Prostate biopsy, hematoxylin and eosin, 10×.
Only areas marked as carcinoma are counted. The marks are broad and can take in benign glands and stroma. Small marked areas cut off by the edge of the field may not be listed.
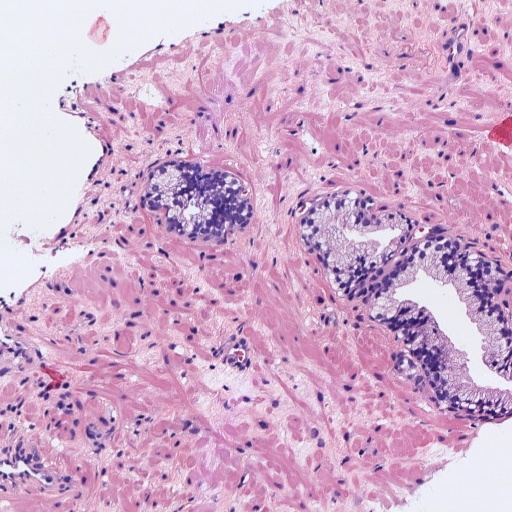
No carcinoma. Benign prostate.